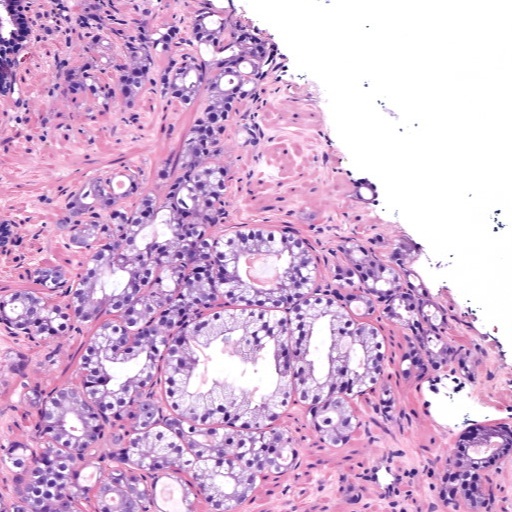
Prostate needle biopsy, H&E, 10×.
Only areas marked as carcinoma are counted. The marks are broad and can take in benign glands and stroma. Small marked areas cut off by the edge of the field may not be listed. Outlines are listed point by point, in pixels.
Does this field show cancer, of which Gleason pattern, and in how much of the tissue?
Yes: adenocarcinoma of the prostate, Gleason patterns 4 and 3.
Pattern 4 in about 35% and pattern 3 in about 10% of the tissue.
Cribriform pattern: absent.
Pattern 4:
215,6 185,26 125,31 114,92 135,110 161,98 181,55 201,56 199,115 179,162 143,190 131,166 91,170 54,222 56,259 28,267 22,289 0,290 0,511 152,511 145,486 159,468 179,472 213,507 238,511 301,455 301,437 282,427 179,423 152,377 175,326 220,300 208,266 231,183 216,156 232,109 266,80 260,30 225,38 228,14
Pattern 3:
223,232 213,279 227,304 178,327 161,363 158,396 179,422 240,429 272,426 295,404 308,415 320,442 344,446 358,424 348,398 335,394 305,407 292,392 287,317 293,305 320,289 317,258 301,232 285,225 247,224